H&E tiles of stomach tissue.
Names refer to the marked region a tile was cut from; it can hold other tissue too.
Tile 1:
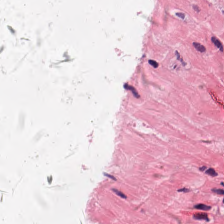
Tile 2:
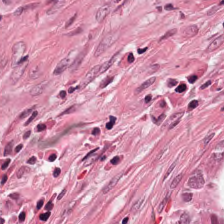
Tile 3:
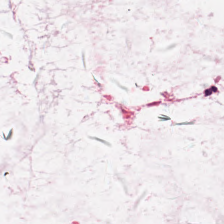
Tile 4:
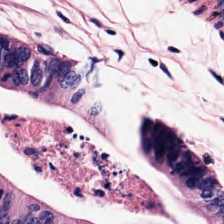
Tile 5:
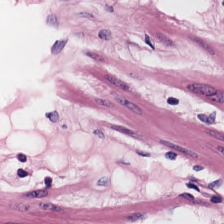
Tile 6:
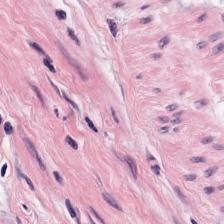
Tile 1: muscle.
Tile 2: stroma.
Tile 3: mucus.
Tile 4: tumor epithelium.
Tile 5: muscle.
Tile 6: muscle.